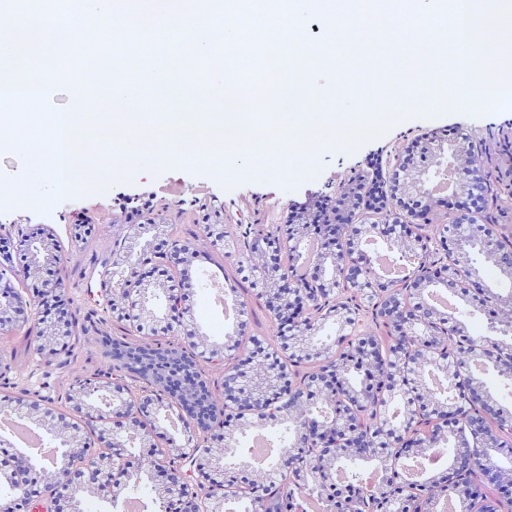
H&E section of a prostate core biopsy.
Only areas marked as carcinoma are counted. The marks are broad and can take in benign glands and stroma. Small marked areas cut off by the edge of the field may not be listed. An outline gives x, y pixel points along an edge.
Adenocarcinoma of the prostate, Gleason pattern 3 in nearly all of the tissue.
Pattern 3:
511,116 410,124 301,196 169,174 0,218 0,511 511,511